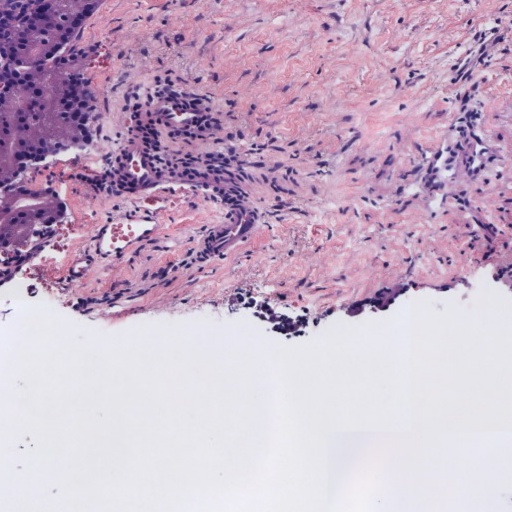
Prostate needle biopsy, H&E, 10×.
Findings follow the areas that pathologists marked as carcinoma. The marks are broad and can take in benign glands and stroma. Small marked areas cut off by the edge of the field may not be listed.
Adenocarcinoma, Gleason pattern 4 in about 10% of the tissue.